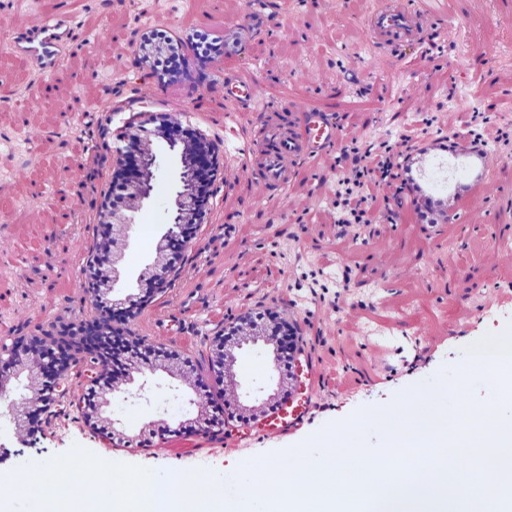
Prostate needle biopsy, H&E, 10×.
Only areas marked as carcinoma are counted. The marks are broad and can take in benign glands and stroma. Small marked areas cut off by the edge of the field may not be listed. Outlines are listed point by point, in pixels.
No carcinoma. Benign prostate.